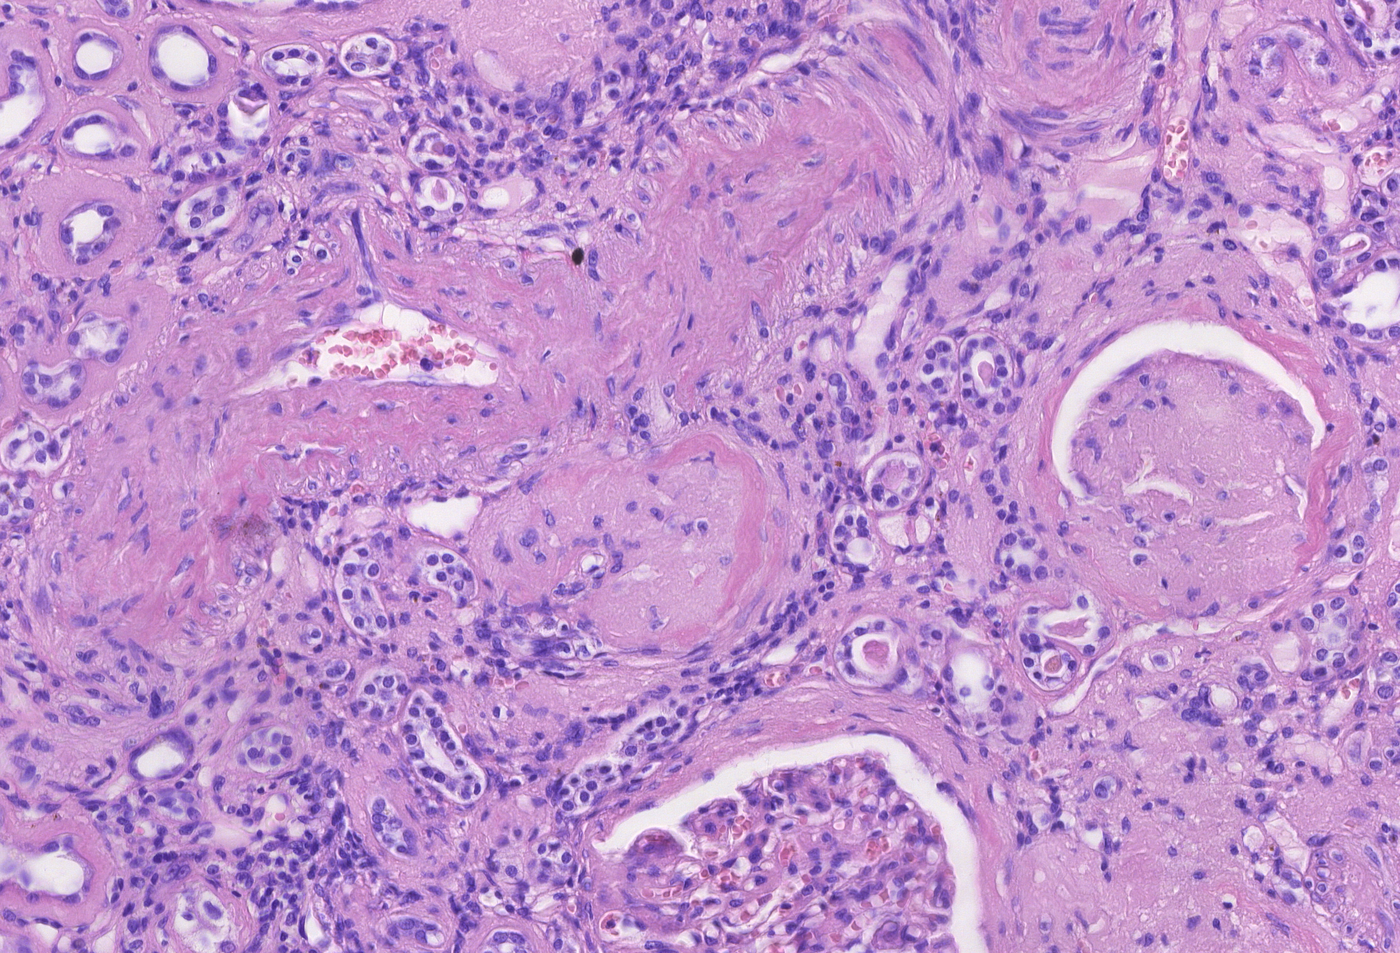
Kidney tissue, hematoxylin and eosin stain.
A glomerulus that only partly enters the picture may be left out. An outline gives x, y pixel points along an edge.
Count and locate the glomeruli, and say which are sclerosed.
2 glomeruli: 1 normal and 1 sclerosed.
Sclerosed:
- (1170, 297) (1109, 317) (1065, 365) (1024, 494) (1043, 554) (1085, 604) (1211, 645) (1273, 623) (1311, 571) (1358, 442) (1344, 383) (1240, 303)
Normal:
- (1014, 948) (990, 820) (957, 765) (899, 724) (841, 709) (768, 715) (646, 769) (595, 809) (570, 901) (584, 952) (cut by the edge)